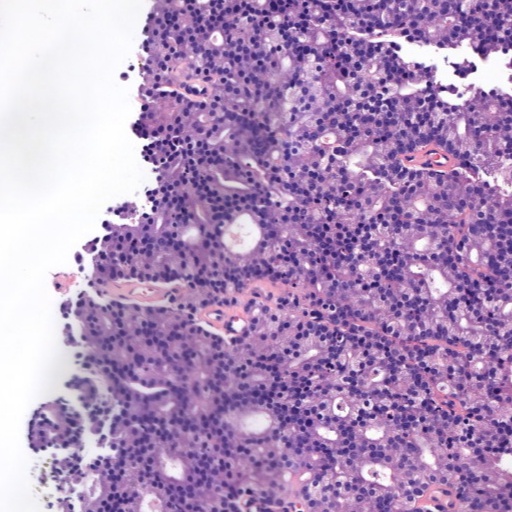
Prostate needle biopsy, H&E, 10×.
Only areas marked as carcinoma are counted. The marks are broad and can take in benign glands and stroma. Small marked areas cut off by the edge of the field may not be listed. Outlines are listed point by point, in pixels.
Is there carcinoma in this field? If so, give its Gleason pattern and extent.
Yes: adenocarcinoma, Gleason pattern 4.
Pattern 4 in about 85% of the tissue.
Cribriform glands are present.
Pattern 4:
153,0 146,125 189,146 154,157 166,207 117,231 97,274 188,279 248,335 88,304 132,405 96,511 511,511 511,208 466,172 389,160 429,141 492,167 511,109 442,109 347,36 495,46 511,0